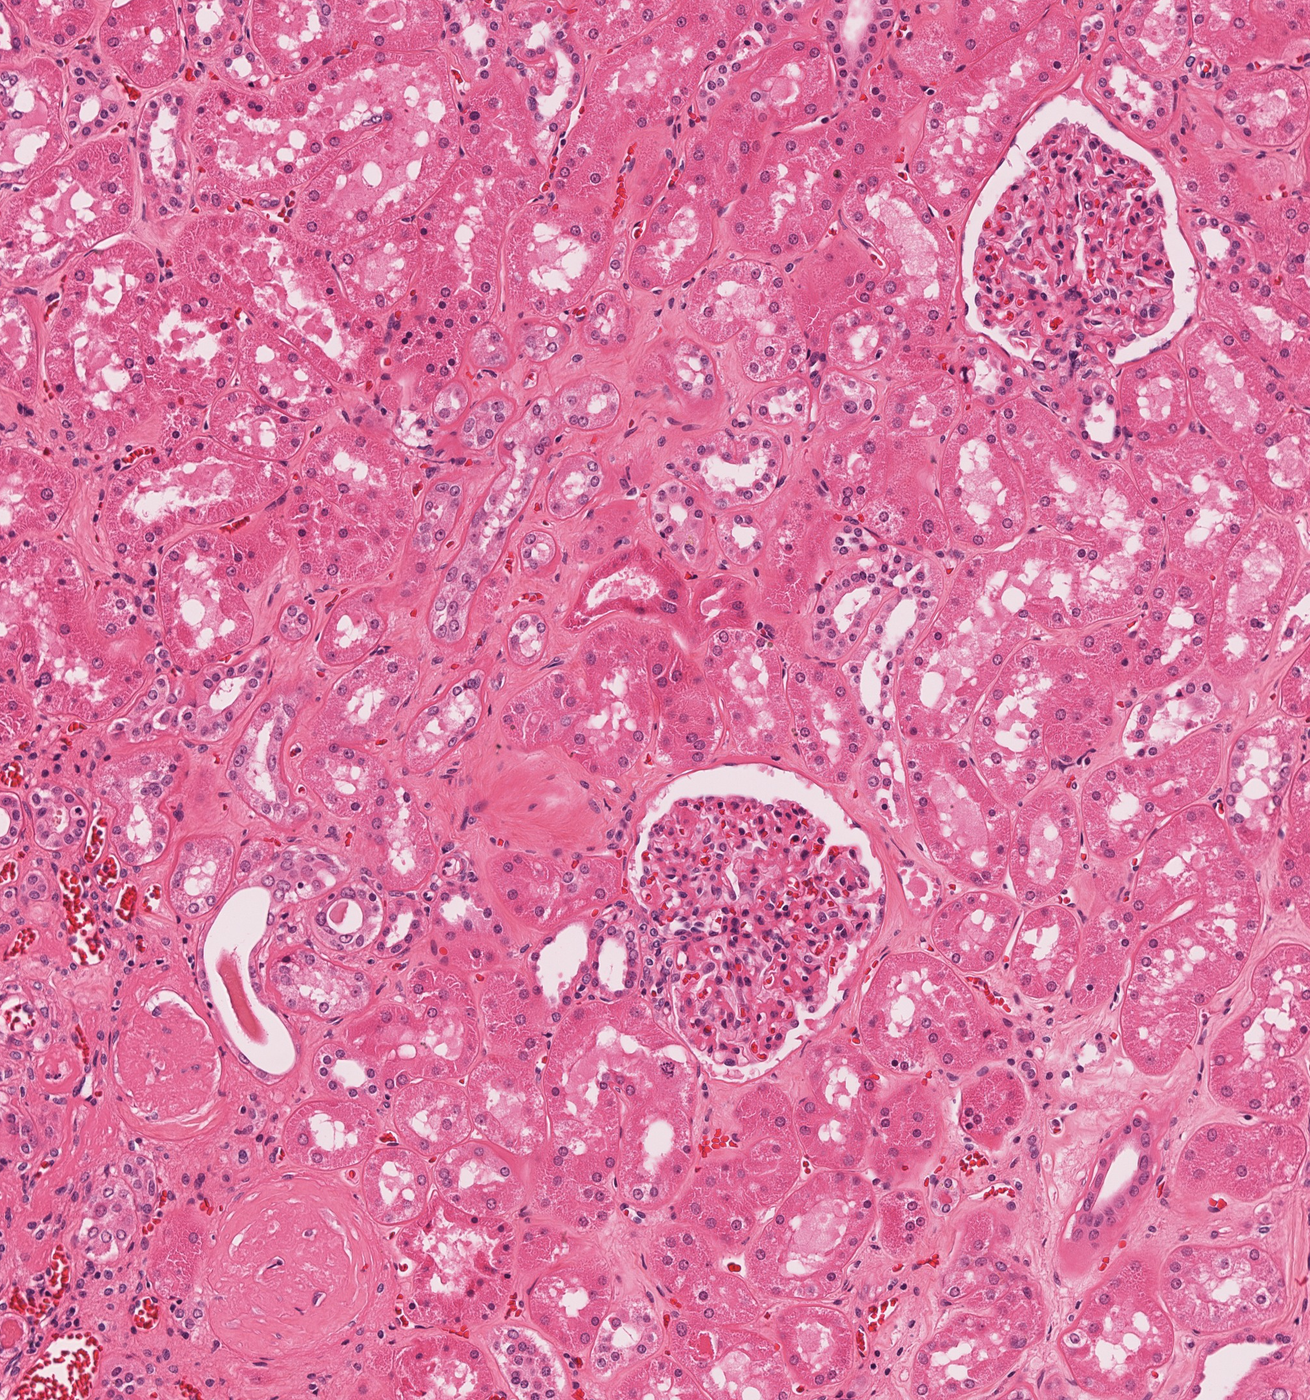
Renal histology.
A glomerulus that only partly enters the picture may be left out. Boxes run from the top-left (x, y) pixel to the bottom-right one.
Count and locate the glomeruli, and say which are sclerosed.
4 glomeruli: 2 normal and 2 sclerosed.
Normal:
- (628, 747) to (903, 1072)
- (949, 77) to (1213, 387)
Sclerosed:
- (103, 989) to (231, 1125)
- (197, 1184) to (395, 1359)